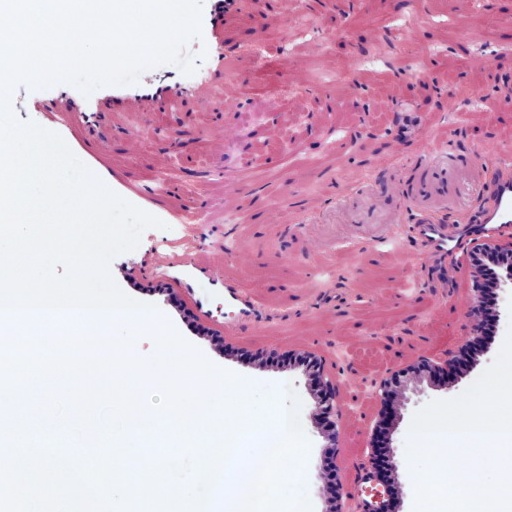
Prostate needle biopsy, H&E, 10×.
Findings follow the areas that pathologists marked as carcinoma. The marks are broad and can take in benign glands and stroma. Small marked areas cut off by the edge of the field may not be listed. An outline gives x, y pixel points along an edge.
No carcinoma. Benign prostate.